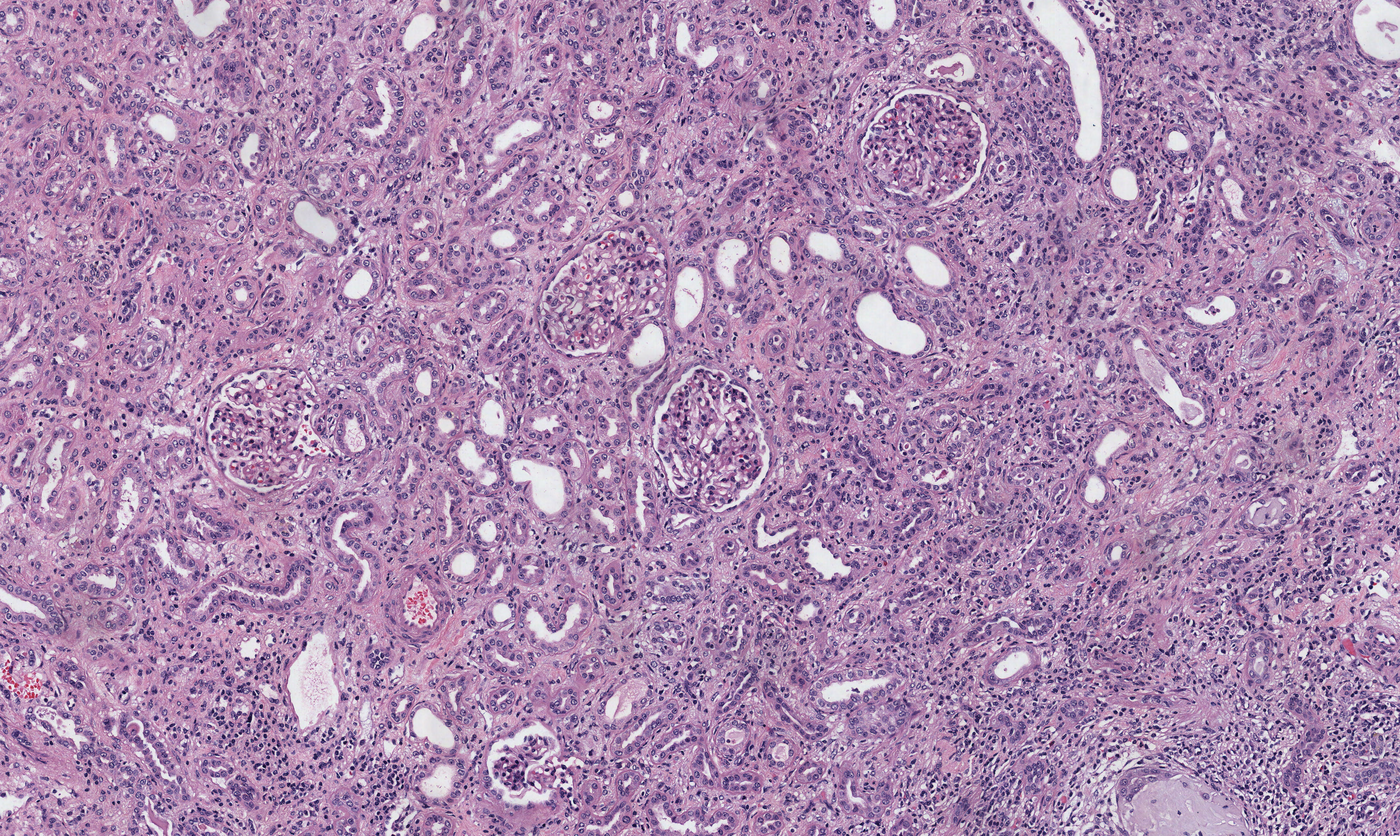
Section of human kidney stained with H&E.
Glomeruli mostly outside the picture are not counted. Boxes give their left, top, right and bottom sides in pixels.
5 glomeruli, none sclerosed.
Normal:
- left=204, top=360, right=341, bottom=491
- left=481, top=717, right=571, bottom=811
- left=534, top=224, right=669, bottom=358
- left=649, top=359, right=777, bottom=517
- left=856, top=88, right=992, bottom=207